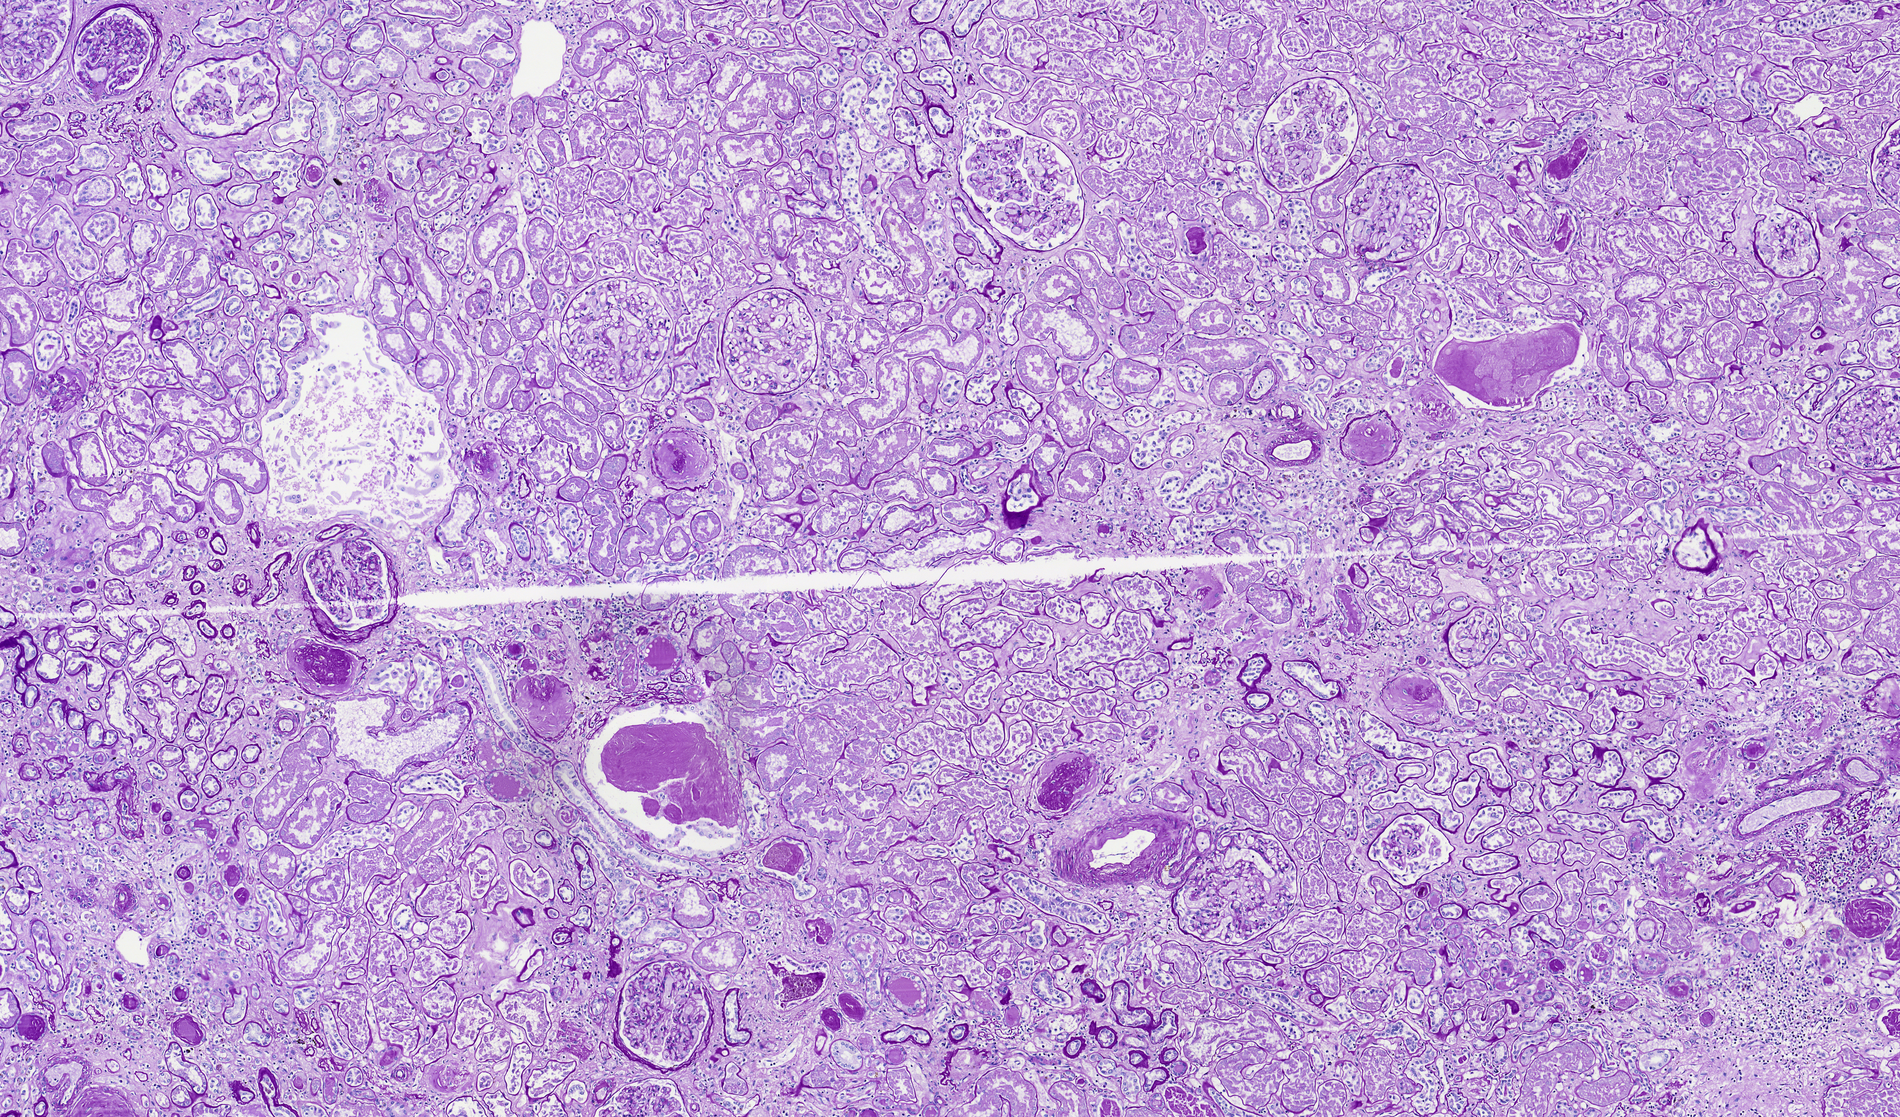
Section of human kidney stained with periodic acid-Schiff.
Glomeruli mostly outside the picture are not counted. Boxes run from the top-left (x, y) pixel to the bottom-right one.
Normal glomerulus: (0, 0) to (79, 90) (cut by the edge)
Normal glomerulus: (72, 5) to (150, 92)
Normal glomerulus: (169, 52) to (283, 138)
Sclerosed glomerulus: (283, 638) to (363, 697)
Normal glomerulus: (297, 539) to (392, 638)
Sclerosed glomerulus: (456, 441) to (510, 491)
Sclerosed glomerulus: (513, 677) to (574, 738)
Normal glomerulus: (556, 275) to (672, 387)
Sclerosed glomerulus: (577, 700) to (756, 859)
Normal glomerulus: (611, 959) to (715, 1068)
Sclerosed glomerulus: (640, 428) to (721, 497)
Normal glomerulus: (711, 286) to (822, 398)
Sclerosed glomerulus: (750, 835) to (816, 901)
Normal glomerulus: (953, 92) to (1086, 253)
Sclerosed glomerulus: (1025, 746) to (1106, 820)
Normal glomerulus: (1169, 829) to (1295, 946)
Normal glomerulus: (1255, 77) to (1358, 191)
Sclerosed glomerulus: (1334, 410) to (1400, 466)
Normal glomerulus: (1339, 166) to (1445, 262)
Normal glomerulus: (1364, 812) to (1452, 888)
Sclerosed glomerulus: (1380, 672) to (1440, 722)
Normal glomerulus: (1443, 606) to (1500, 667)
Normal glomerulus: (1755, 206) to (1823, 279)
Normal glomerulus: (1819, 386) to (1899, 473) (cut by the edge)
Sclerosed glomerulus: (1841, 895) to (1894, 940)
Normal glomerulus: (1870, 115) to (1899, 209) (cut by the edge)
26 glomeruli: 16 normal and 10 sclerosed, so 38% are sclerosed.